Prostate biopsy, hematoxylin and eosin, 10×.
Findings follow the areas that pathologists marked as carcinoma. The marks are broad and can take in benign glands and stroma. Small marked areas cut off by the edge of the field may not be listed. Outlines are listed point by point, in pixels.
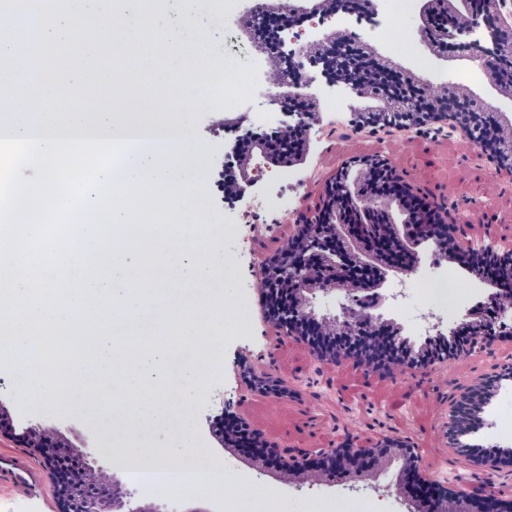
No carcinoma. Benign prostate.